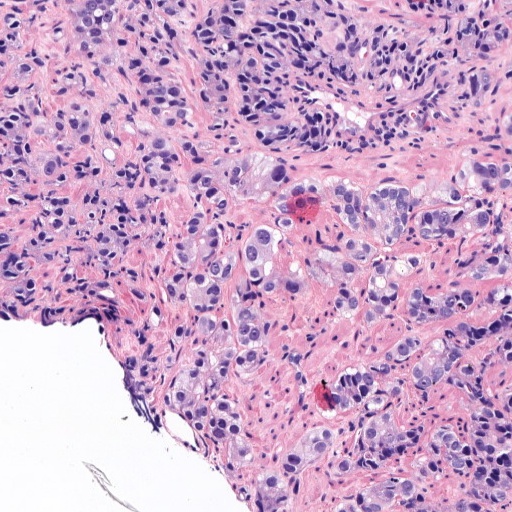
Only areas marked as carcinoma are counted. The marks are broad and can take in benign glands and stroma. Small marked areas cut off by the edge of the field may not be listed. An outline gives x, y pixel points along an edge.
Prostate needle biopsy, H&E, 10×.
Adenocarcinoma of the prostate, Gleason pattern 5 in about 50% of the tissue.
Pattern 5:
0,303 100,300 154,405 196,414 193,270 229,213 232,130 254,160 319,163 307,93 382,111 483,0 0,0
511,271 444,328 462,356 444,376 449,419 428,425 414,454 327,511 511,511